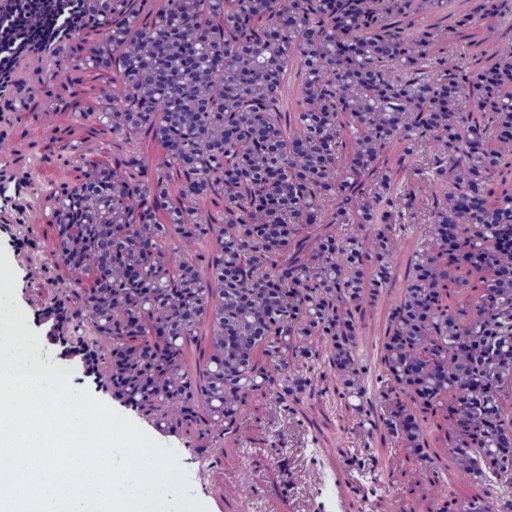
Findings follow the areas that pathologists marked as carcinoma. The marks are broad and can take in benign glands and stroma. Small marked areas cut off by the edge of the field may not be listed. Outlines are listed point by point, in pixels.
H&E section of a prostate core biopsy.
Diagnosis: adenocarcinoma
Gleason pattern 5: about 70% of the tissue
Pattern 5:
104,0 68,80 120,83 120,156 67,192 56,246 82,270 87,322 110,352 126,411 181,442 196,438 198,463 221,484 259,401 330,429 404,277 402,173 428,187 476,162 432,216 378,341 375,374 432,484 484,476 511,499 511,421 500,402 511,267 485,247 511,217 511,112 485,153 485,121 511,95 511,33 457,68 423,74 408,67 399,23 458,0 294,0 306,83 291,153 282,100 293,39 245,26 278,0 174,0 124,51 147,0